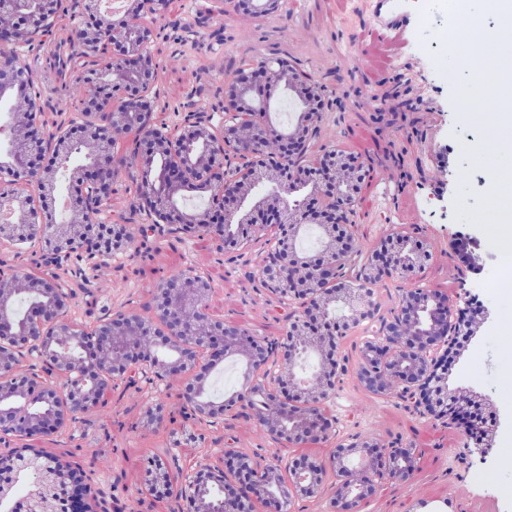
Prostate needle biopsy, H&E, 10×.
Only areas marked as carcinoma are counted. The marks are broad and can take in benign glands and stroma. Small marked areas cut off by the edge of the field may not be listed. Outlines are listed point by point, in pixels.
Diagnosis: prostatic adenocarcinoma
Gleason pattern 3: about 80% of the tissue
Pattern 3:
(0, 0) (0, 432) (44, 444) (122, 402) (153, 432) (130, 511) (472, 511) (416, 473) (465, 448) (424, 404) (449, 333) (432, 241) (373, 221) (378, 184) (432, 153) (427, 83) (378, 81) (331, 129) (291, 52) (233, 59) (236, 19) (298, 0)